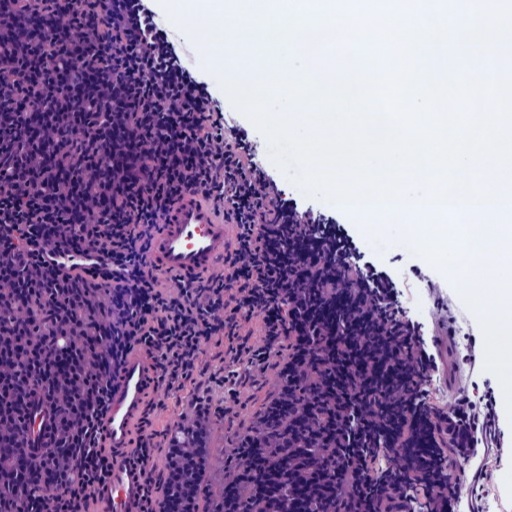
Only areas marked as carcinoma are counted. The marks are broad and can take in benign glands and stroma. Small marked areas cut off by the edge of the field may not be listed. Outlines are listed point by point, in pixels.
H&E section of a prostate core biopsy.
Prostatic adenocarcinoma, Gleason pattern 5 in about 20% of the tissue.
Pattern 5:
126,0 0,0 0,329 57,222 114,188 147,139 153,79